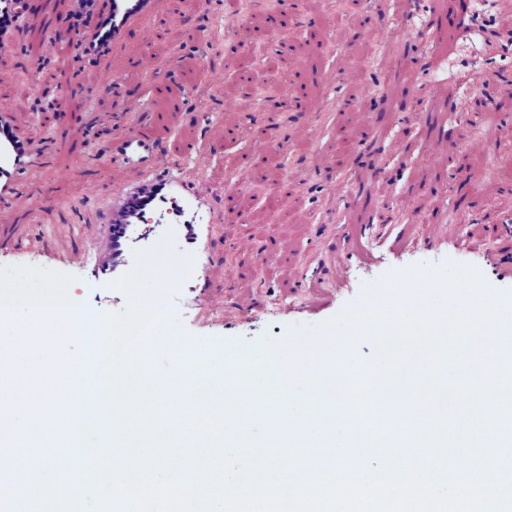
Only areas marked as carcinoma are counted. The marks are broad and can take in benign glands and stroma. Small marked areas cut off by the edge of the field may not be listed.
Prostate tissue from a needle core, H&E.
No carcinoma. Benign prostate.